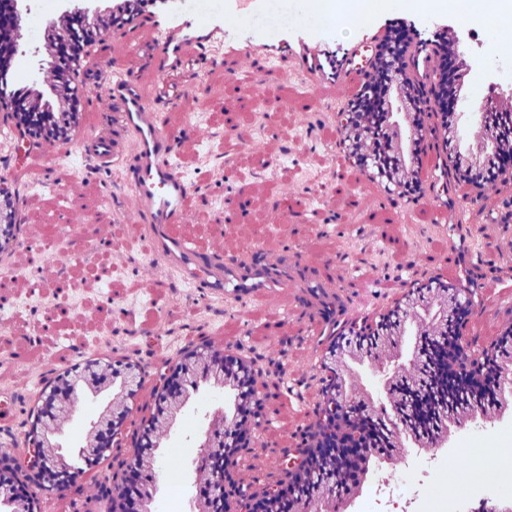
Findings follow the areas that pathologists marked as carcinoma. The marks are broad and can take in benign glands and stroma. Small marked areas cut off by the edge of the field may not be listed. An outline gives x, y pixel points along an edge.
Prostate tissue from a needle core, H&E.
No carcinoma. Benign prostate.